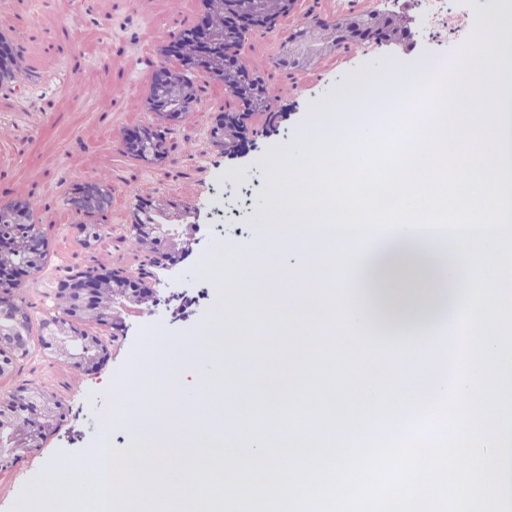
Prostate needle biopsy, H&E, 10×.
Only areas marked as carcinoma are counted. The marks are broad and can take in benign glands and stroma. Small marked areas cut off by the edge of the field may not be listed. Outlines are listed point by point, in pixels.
Diagnosis: prostatic adenocarcinoma
Gleason pattern 3: about 60% of the tissue
Pattern 3:
398,26 310,21 287,32 310,0 184,0 165,53 144,66 140,110 113,128 116,153 132,174 78,163 61,187 63,205 87,230 87,264 69,277 47,189 21,170 0,180 0,495 66,431 68,405 57,382 77,388 83,403 83,386 98,386 106,373 99,335 146,314 154,298 147,280 165,279 194,254 201,199 168,181 177,166 175,137 194,112 206,128 213,173 260,151 279,106 271,78 309,80 390,48